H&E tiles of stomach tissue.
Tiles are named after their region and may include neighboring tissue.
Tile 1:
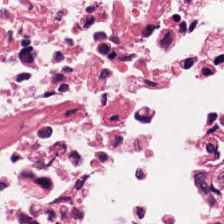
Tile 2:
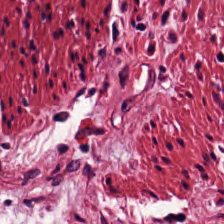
Tile 1: debris.
Tile 2: smooth muscle.